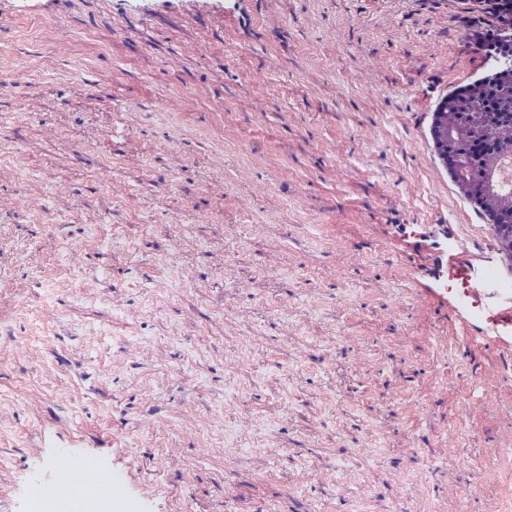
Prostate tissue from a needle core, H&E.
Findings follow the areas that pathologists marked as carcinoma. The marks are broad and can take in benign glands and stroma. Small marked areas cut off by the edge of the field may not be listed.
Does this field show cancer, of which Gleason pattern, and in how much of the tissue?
Yes: adenocarcinoma, Gleason pattern 4.
Pattern 4 in under 5% of the tissue.
Cribriform pattern: absent.